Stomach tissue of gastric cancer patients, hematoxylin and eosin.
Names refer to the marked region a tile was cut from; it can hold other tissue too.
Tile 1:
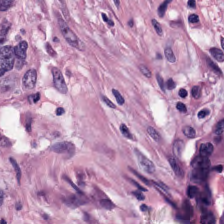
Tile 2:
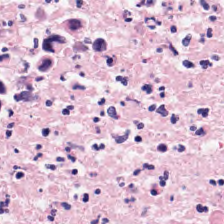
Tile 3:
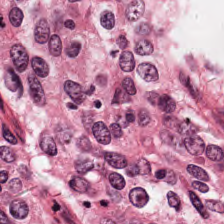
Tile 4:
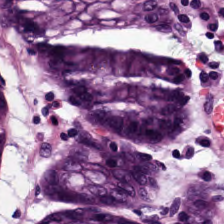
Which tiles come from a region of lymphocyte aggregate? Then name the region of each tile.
None of them.
Tile 1: stroma.
Tile 2: debris.
Tile 3: tumor epithelium.
Tile 4: normal mucosa.